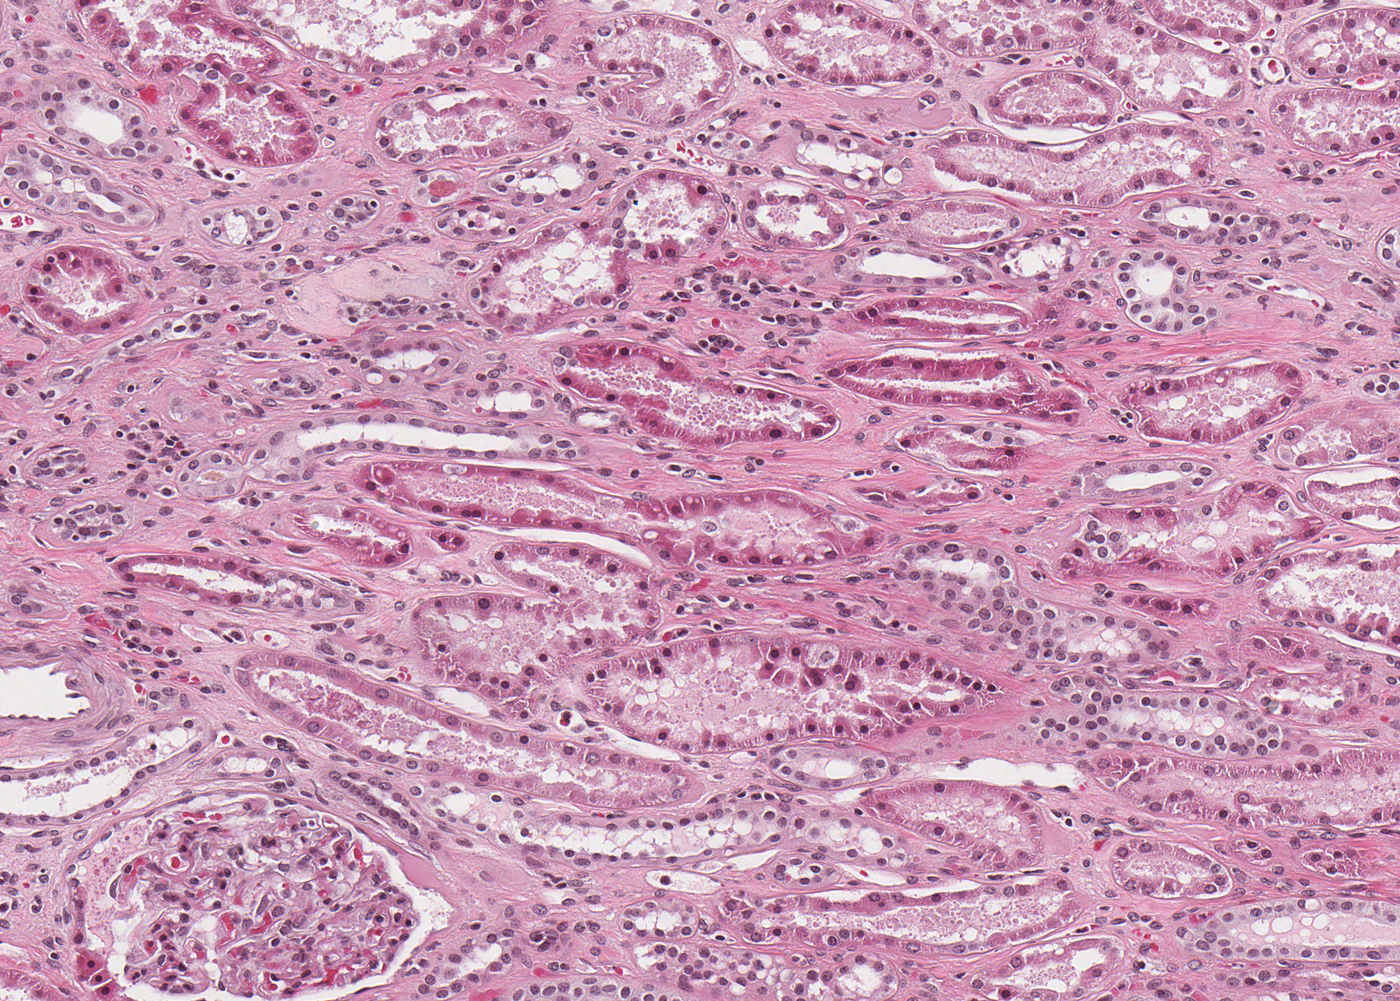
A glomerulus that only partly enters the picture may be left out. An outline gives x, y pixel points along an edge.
Renal histology, H&E.
Non-sclerosed glomerulus: (457, 903) (362, 821) (291, 791) (169, 807) (74, 848) (60, 870) (65, 920) (121, 1000) (374, 1000) (456, 923) (cut by the edge)
One non-sclerosed glomerulus.